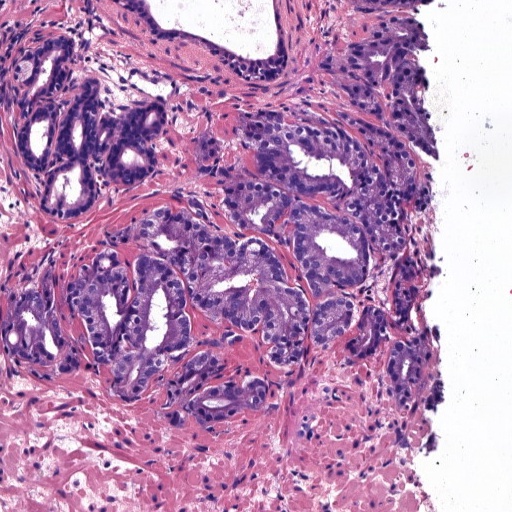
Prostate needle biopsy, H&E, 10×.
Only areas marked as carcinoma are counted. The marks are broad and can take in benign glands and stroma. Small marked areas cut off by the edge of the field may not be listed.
Diagnosis: adenocarcinoma of the prostate
Gleason pattern 4: about 15% of the tissue
Gleason pattern 3: under 5% of the tissue